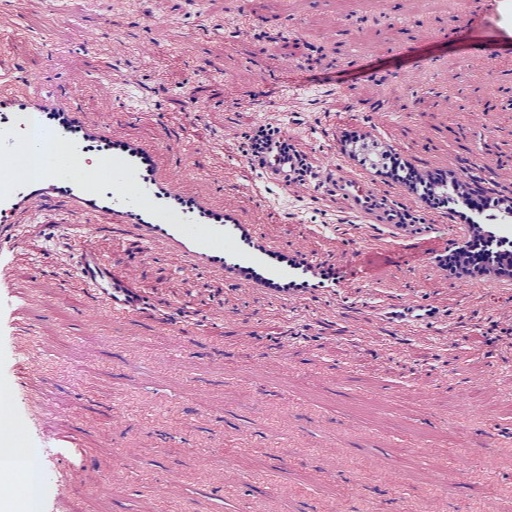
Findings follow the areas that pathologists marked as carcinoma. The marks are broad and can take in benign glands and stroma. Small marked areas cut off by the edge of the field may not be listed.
H&E section of a prostate core biopsy.
Benign prostatic tissue; no carcinoma.